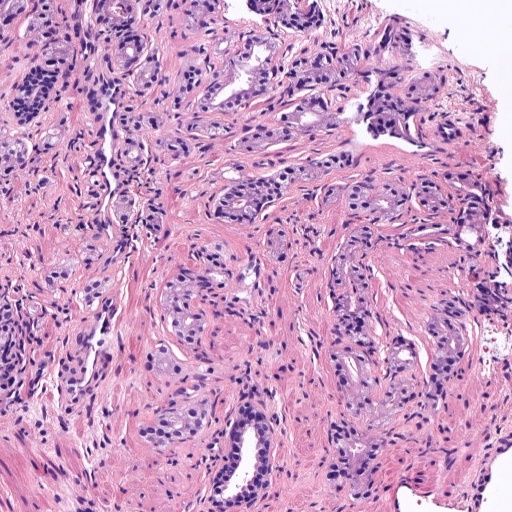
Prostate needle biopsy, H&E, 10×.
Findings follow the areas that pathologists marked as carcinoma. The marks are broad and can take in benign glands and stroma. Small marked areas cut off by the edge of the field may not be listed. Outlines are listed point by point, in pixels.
Adenocarcinoma, Gleason pattern 4 in about 15% of the tissue.
Cribriform pattern: absent.
Pattern 4:
(281, 226) (270, 226) (265, 232) (264, 242) (251, 249) (238, 249) (218, 240) (207, 241) (196, 252) (197, 266) (175, 268) (174, 274) (157, 286) (155, 319) (164, 335) (145, 347) (142, 365) (148, 377) (173, 385) (155, 410) (151, 423) (135, 424) (130, 428) (131, 437) (152, 452) (165, 453) (170, 446) (192, 443) (209, 428) (214, 416) (216, 391) (199, 358) (199, 345) (207, 322) (204, 316) (192, 312) (189, 305) (202, 293) (219, 293) (227, 287) (249, 291) (258, 282) (261, 263) (274, 268) (287, 263) (291, 243)
(366, 222) (352, 226) (341, 235) (329, 255) (323, 277) (327, 308) (334, 323) (328, 329) (328, 335) (337, 344) (328, 353) (326, 369) (336, 395) (347, 412) (329, 422) (318, 435) (318, 447) (328, 465) (322, 492) (324, 496) (338, 496) (346, 487) (345, 505) (351, 509) (375, 509) (378, 506) (374, 488) (380, 478) (380, 468) (374, 464) (383, 452) (381, 435) (398, 415) (414, 407) (425, 415) (436, 415) (442, 383) (453, 374) (468, 349) (468, 335) (463, 326) (469, 316) (468, 310) (446, 293) (433, 294) (422, 309) (427, 317) (426, 337) (435, 345) (436, 351) (421, 396) (405, 377) (415, 368) (414, 350) (405, 338) (396, 337) (387, 342) (383, 384) (377, 383) (378, 328) (370, 315) (370, 307) (362, 298) (367, 290) (366, 276) (353, 261) (355, 251) (365, 253) (375, 246) (374, 228)